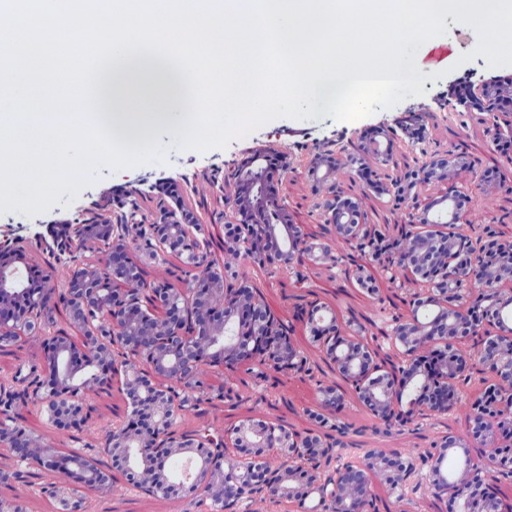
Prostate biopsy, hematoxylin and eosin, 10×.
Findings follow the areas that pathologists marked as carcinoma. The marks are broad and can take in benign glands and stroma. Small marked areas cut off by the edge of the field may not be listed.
Adenocarcinoma, Gleason pattern 4 in about 85% of the tissue.
No cribriform glands.